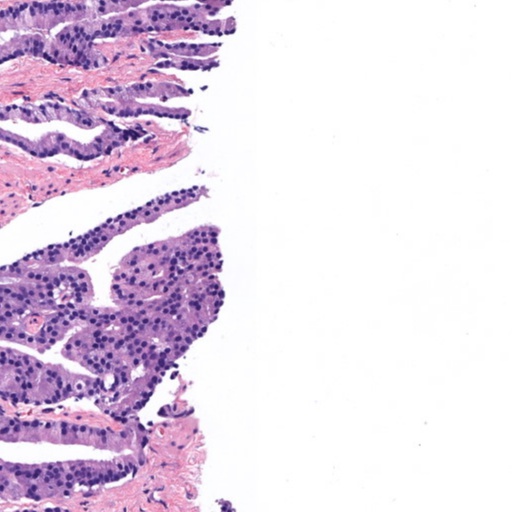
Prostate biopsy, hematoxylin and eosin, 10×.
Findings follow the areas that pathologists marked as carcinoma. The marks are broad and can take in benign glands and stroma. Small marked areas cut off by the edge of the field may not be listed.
Adenocarcinoma of the prostate, Gleason pattern 4 in about 45% of the tissue.